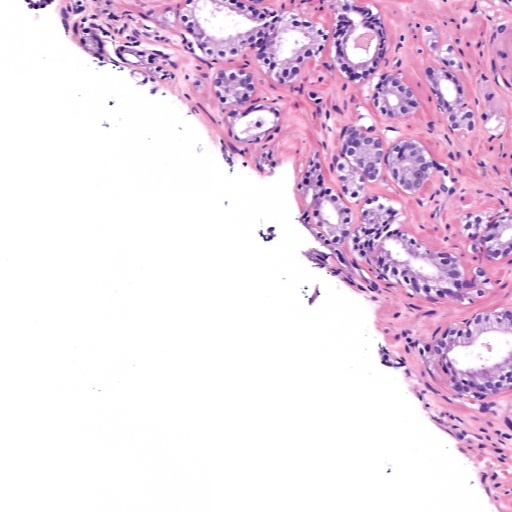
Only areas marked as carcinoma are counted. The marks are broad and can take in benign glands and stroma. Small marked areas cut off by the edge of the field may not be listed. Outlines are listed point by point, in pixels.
H&E section of a prostate core biopsy.
Diagnosis: adenocarcinoma
Gleason pattern 3: about 10% of the tissue
Pattern 3:
(329, 0) (328, 60) (341, 77) (368, 85) (383, 114) (418, 119) (425, 116) (427, 105) (448, 112) (468, 99) (465, 80) (424, 58) (407, 29) (375, 3)
(511, 211) (493, 214) (482, 224) (480, 251) (488, 262) (497, 263) (511, 259)